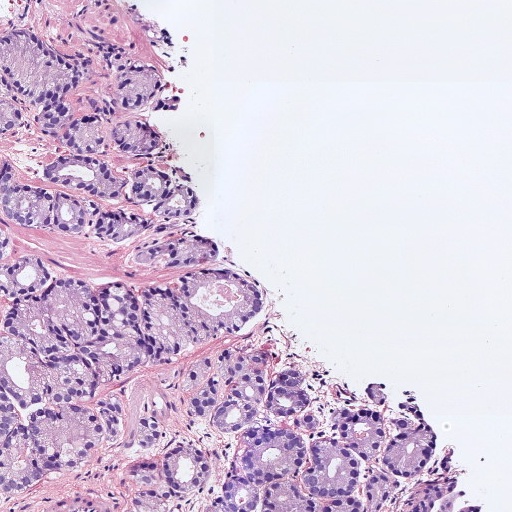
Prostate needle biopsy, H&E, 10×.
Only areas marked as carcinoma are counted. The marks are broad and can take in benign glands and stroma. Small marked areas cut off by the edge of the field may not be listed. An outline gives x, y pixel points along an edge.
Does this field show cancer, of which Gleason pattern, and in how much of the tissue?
Yes: adenocarcinoma, Gleason pattern 3.
Pattern 3 in about 15% of the tissue.
Pattern 3:
162,467 176,488 194,494 208,511 315,511 320,498 359,489 369,458 411,479 432,463 437,445 424,421 360,408 321,435 302,435 289,423 310,409 309,394 267,386 259,418 237,432 228,458 202,440 180,435 166,448